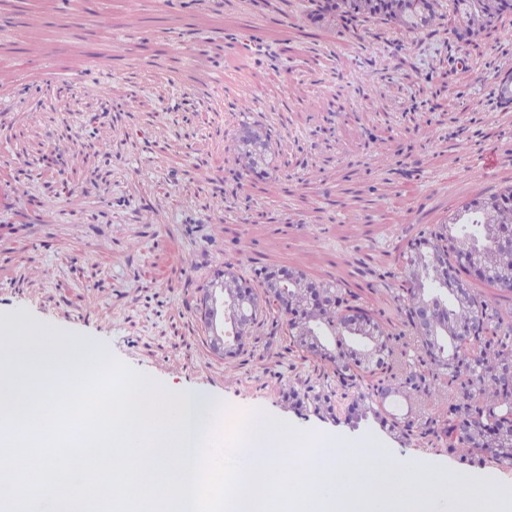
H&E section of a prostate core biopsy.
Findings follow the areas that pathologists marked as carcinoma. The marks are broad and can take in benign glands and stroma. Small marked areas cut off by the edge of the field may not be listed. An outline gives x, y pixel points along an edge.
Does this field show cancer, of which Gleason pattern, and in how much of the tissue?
Yes: prostatic adenocarcinoma, Gleason pattern 4.
Pattern 4 in about 30% of the tissue.
Pattern 4:
511,186 456,186 384,251 377,297 324,254 205,262 195,347 229,374 261,371 295,414 511,468
312,0 314,7 332,7 347,16 440,37 494,30 501,35 501,55 482,85 482,103 489,120 511,122 511,0